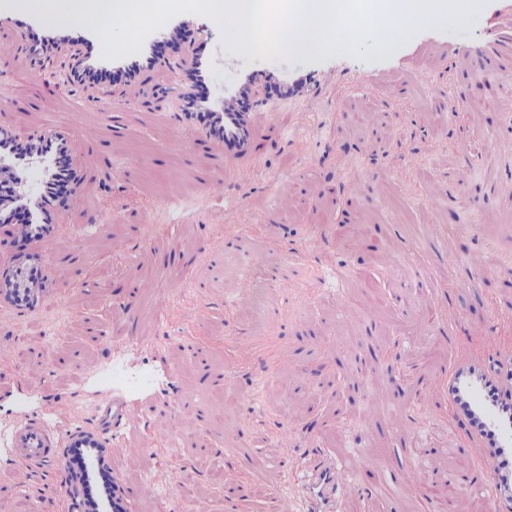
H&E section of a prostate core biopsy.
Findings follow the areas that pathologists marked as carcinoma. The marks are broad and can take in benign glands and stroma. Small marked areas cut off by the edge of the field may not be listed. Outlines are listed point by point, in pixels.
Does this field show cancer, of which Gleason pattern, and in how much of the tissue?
Benign prostatic tissue; no carcinoma.